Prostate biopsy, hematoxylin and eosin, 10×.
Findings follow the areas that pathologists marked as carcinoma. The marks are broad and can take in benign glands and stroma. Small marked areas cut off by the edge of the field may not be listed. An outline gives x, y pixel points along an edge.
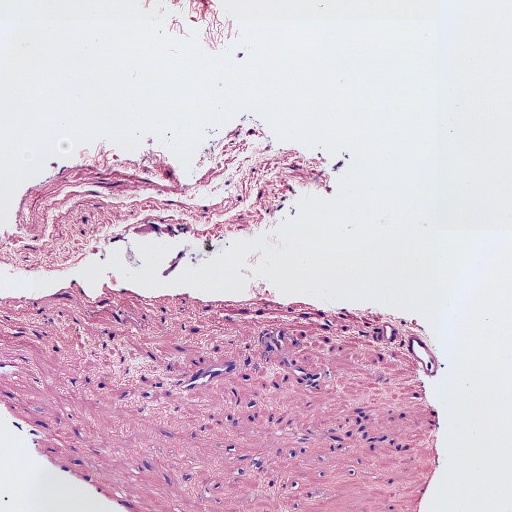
No carcinoma. Benign prostate.